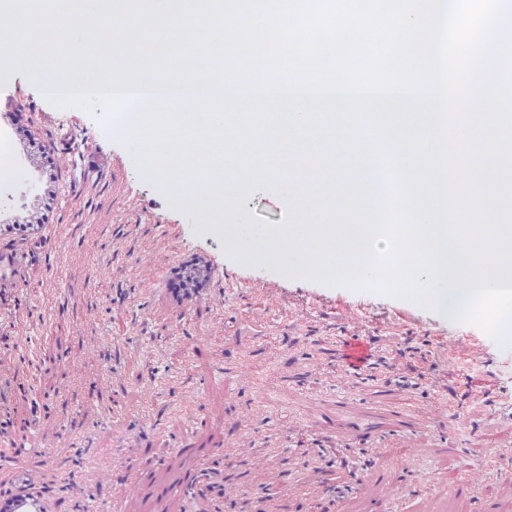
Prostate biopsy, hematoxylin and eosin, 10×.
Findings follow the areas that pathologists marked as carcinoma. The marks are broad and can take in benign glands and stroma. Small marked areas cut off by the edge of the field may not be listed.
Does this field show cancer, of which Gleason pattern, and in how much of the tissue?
Yes: prostatic adenocarcinoma, Gleason pattern 3.
Pattern 3 in under 5% of the tissue.